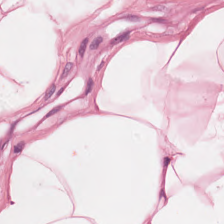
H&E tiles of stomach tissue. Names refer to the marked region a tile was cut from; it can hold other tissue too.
Tissue type: adipose tissue.